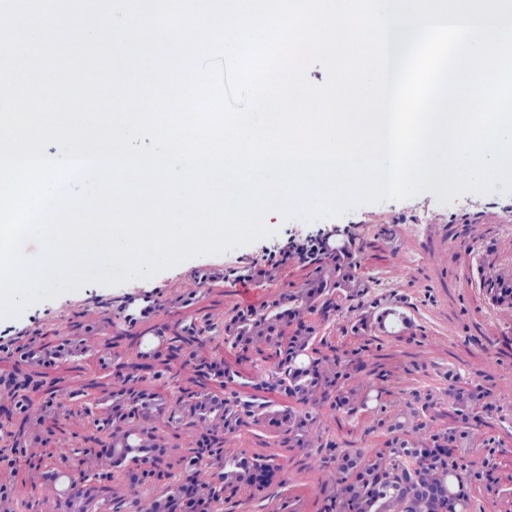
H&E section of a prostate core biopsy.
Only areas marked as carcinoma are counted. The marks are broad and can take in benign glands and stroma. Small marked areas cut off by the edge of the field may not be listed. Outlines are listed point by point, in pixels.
Adenocarcinoma, Gleason pattern 4 in about 85% of the tissue.
Cribriform pattern: absent.
Pattern 4:
511,233 266,261 3,385 0,511 511,511